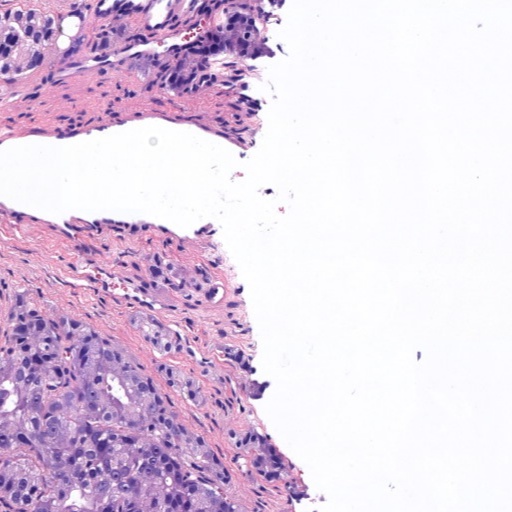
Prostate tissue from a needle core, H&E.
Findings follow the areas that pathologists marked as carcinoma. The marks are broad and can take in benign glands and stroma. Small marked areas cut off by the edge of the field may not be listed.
Adenocarcinoma of the prostate, Gleason pattern 4 in about 30% of the tissue.
No cribriform glands.